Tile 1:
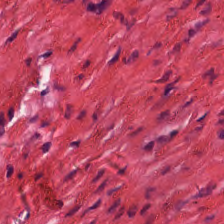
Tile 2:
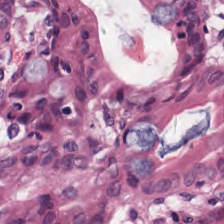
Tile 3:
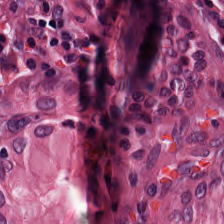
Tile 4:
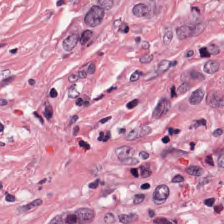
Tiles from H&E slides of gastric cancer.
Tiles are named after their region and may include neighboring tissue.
Tile 1: muscle.
Tile 2: tumor epithelium.
Tile 3: tumor epithelium.
Tile 4: stroma.